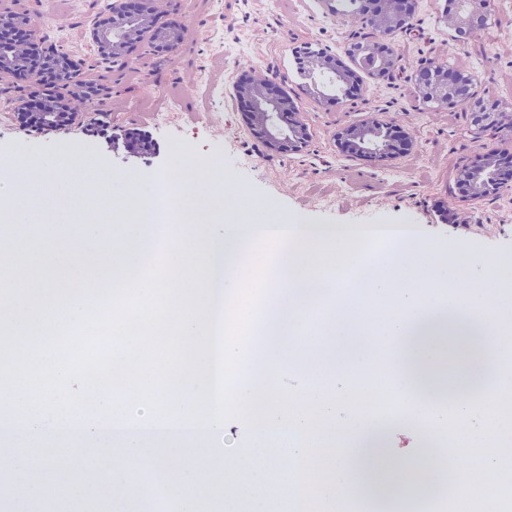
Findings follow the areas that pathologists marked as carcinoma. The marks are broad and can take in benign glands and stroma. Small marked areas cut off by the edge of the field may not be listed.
Prostate tissue from a needle core, H&E.
Diagnosis: adenocarcinoma of the prostate
Gleason pattern 3: about 40% of the tissue
Gleason pattern 4: about 20% of the tissue